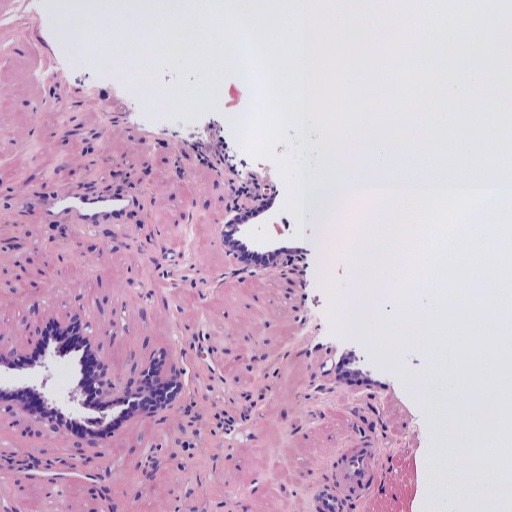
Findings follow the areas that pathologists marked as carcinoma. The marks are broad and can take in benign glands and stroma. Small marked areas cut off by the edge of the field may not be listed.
H&E section of a prostate core biopsy.
Benign prostatic tissue; no carcinoma.